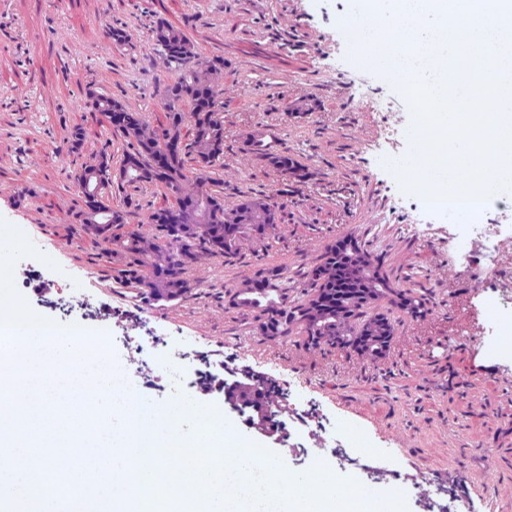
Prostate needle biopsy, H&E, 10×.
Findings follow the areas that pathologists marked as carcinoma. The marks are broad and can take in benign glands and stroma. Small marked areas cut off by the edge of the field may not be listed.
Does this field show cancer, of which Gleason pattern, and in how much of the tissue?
Yes: adenocarcinoma of the prostate, Gleason pattern 4.
Pattern 4 in about 40% of the tissue.